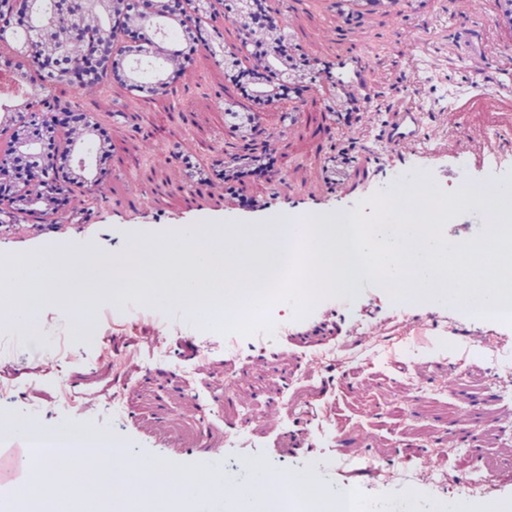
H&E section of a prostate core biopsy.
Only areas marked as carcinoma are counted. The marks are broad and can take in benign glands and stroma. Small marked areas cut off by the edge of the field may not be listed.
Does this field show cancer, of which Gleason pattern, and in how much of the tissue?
Yes: adenocarcinoma, Gleason pattern 4.
Pattern 4 in about 35% of the tissue.